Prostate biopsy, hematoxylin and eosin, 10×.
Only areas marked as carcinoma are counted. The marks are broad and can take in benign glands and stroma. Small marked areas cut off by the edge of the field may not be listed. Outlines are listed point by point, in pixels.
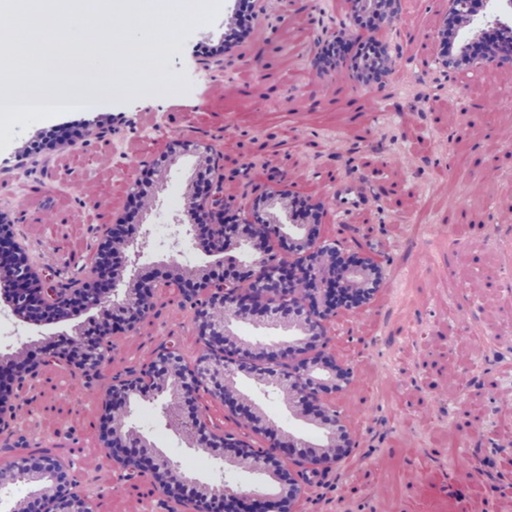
No carcinoma. Benign prostate.